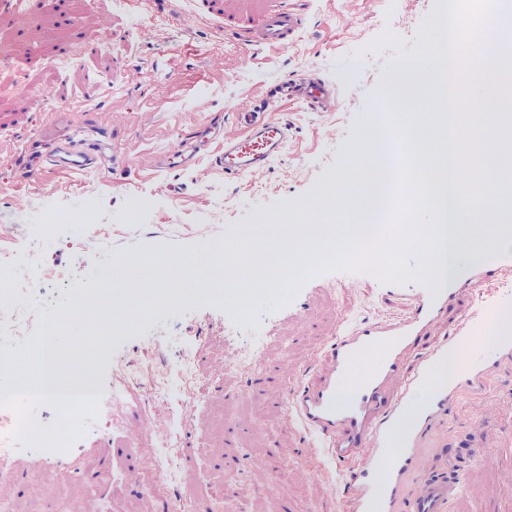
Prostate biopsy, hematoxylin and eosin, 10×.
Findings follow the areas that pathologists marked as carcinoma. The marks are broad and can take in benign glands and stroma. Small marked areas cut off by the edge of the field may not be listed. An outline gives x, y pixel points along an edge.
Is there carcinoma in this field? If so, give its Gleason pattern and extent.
No carcinoma. Benign prostate.